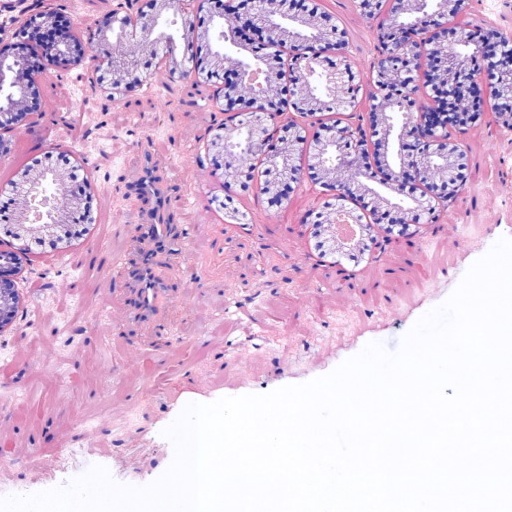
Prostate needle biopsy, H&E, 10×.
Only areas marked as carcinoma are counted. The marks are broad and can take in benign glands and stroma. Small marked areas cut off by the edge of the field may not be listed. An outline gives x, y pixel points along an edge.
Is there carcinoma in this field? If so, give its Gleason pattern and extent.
Yes: adenocarcinoma, Gleason pattern 3.
Pattern 3 in about 55% of the tissue.
Pattern 3:
0,340 52,317 49,265 104,227 83,149 96,95 159,76 195,86 184,158 205,199 280,248 366,271 479,193 483,151 511,143 509,31 482,0 0,0